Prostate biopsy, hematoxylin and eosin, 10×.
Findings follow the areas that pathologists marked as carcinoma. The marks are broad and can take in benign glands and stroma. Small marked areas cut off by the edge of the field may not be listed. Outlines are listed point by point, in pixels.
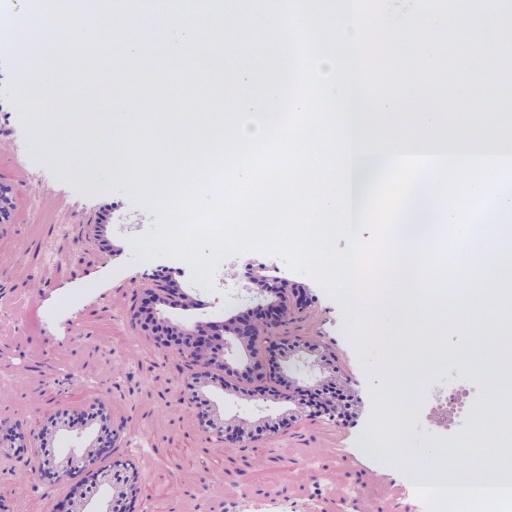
Benign prostatic tissue; no carcinoma.